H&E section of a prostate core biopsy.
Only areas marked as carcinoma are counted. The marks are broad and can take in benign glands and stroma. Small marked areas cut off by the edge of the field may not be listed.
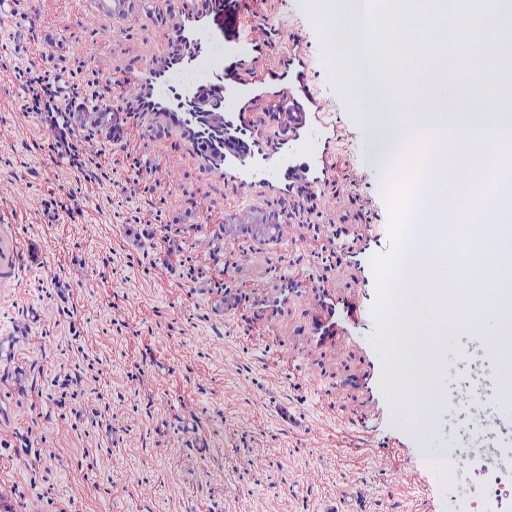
Diagnosis: adenocarcinoma of the prostate
Gleason pattern 5: about 45% of the tissue